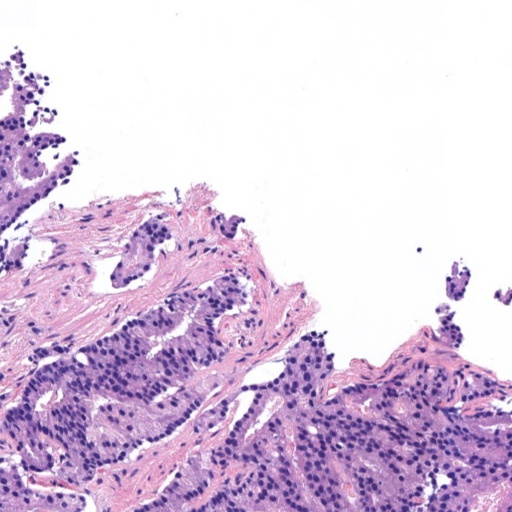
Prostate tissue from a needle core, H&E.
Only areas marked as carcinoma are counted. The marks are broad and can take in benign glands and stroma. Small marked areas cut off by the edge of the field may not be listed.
Adenocarcinoma of the prostate, Gleason pattern 4 in about 60% of the tissue.